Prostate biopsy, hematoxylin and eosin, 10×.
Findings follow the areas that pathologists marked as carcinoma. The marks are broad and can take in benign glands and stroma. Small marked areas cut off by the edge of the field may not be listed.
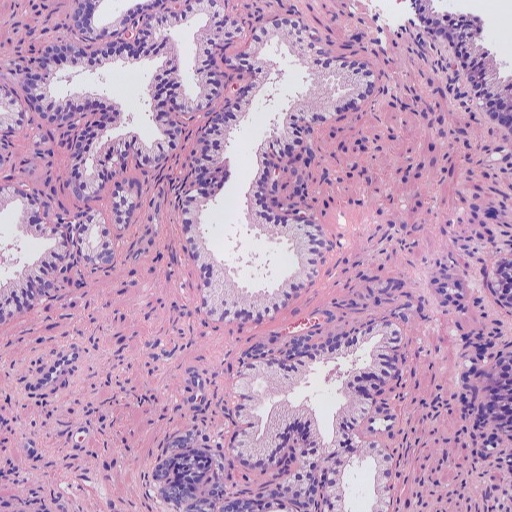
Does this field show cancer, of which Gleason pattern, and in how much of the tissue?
Benign prostatic tissue; no carcinoma.